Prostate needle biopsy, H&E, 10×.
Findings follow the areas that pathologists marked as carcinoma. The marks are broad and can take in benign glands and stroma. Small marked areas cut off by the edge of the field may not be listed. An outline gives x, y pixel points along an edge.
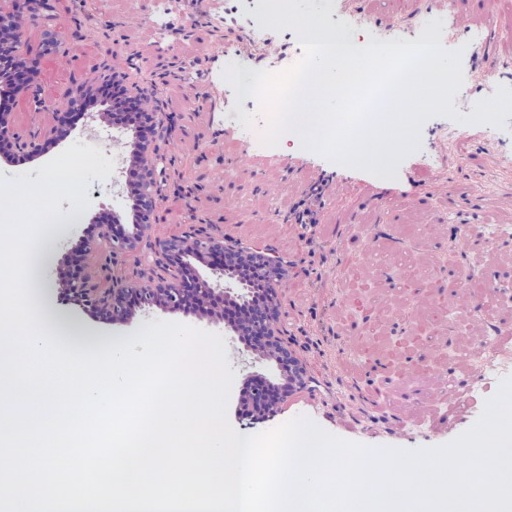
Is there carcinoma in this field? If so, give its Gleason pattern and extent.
Benign prostatic tissue; no carcinoma.